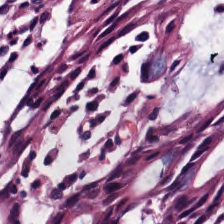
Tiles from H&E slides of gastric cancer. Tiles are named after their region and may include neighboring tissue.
Stroma.